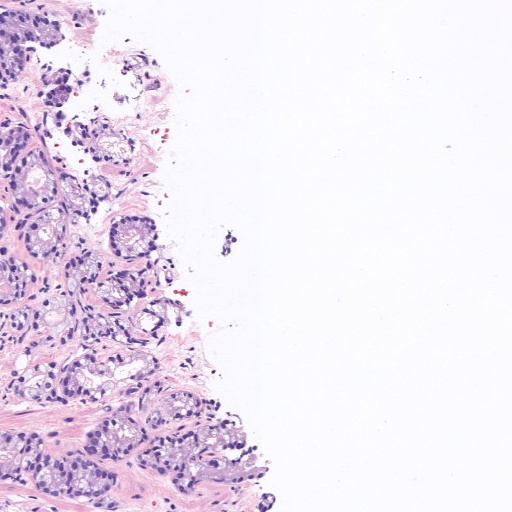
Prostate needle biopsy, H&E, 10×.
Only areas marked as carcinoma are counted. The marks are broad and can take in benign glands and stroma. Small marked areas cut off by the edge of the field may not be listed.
Adenocarcinoma, Gleason pattern 3 in nearly all of the tissue.